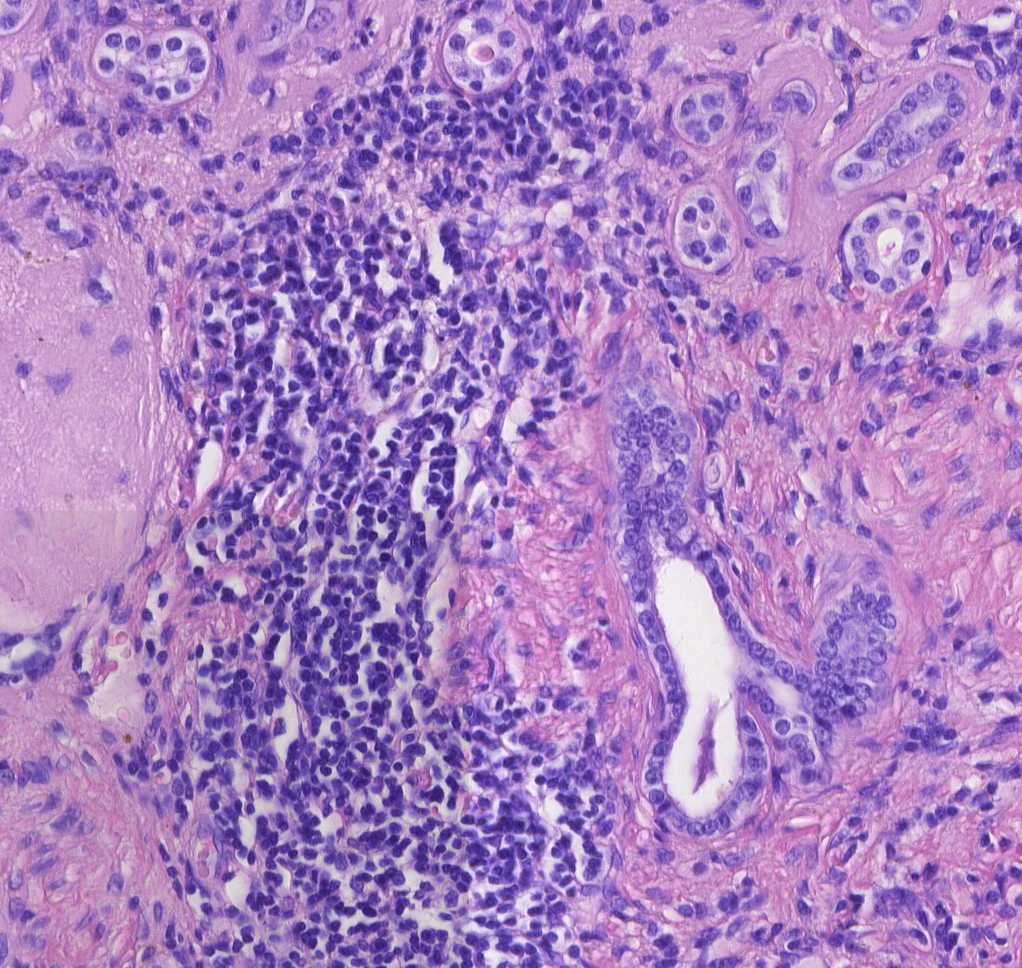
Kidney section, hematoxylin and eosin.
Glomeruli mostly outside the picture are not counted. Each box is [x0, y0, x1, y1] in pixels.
No whole glomerulus in this field.